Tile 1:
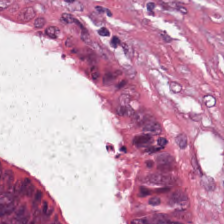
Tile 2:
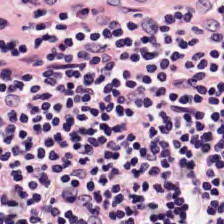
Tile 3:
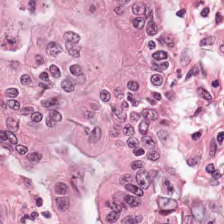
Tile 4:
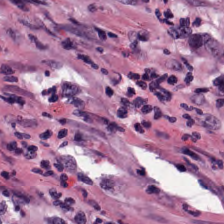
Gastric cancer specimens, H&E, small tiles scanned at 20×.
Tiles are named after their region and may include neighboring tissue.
Tile 1: tumor epithelium.
Tile 2: lymphocyte aggregate.
Tile 3: tumor epithelium.
Tile 4: stroma.